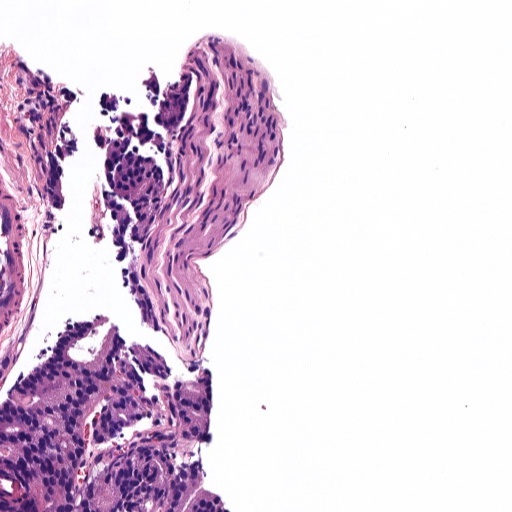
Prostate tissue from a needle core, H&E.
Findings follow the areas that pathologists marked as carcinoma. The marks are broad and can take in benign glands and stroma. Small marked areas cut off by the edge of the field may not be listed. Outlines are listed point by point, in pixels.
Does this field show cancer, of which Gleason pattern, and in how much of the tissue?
Yes: prostatic adenocarcinoma, Gleason pattern 4.
Pattern 4 in about 35% of the tissue.
Cribriform glands are present.
Pattern 4:
(1, 402) (0, 511) (232, 511) (181, 447) (207, 435) (204, 381) (182, 376) (149, 396) (103, 314) (62, 329)